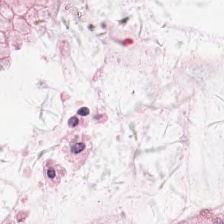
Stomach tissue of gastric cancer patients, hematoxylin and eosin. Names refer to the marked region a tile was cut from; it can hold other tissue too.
Mucin.
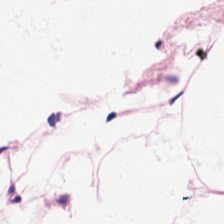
Adipose tissue.
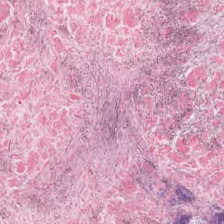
Debris.
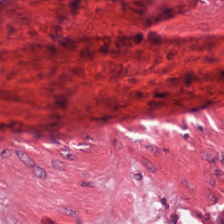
Smooth muscle.
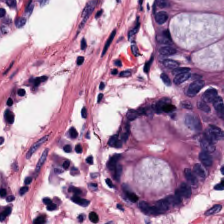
Normal gastric mucosa.
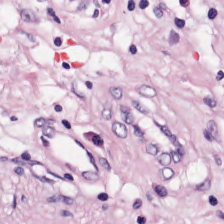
Stroma.